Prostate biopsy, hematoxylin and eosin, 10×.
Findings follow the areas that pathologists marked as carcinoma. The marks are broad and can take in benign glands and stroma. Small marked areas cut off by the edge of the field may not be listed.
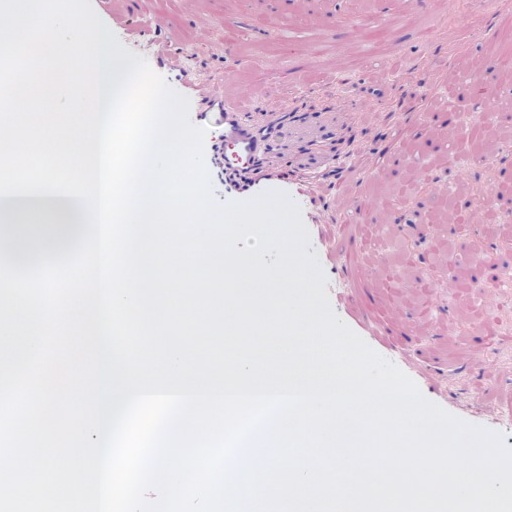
No carcinoma. Benign prostate.